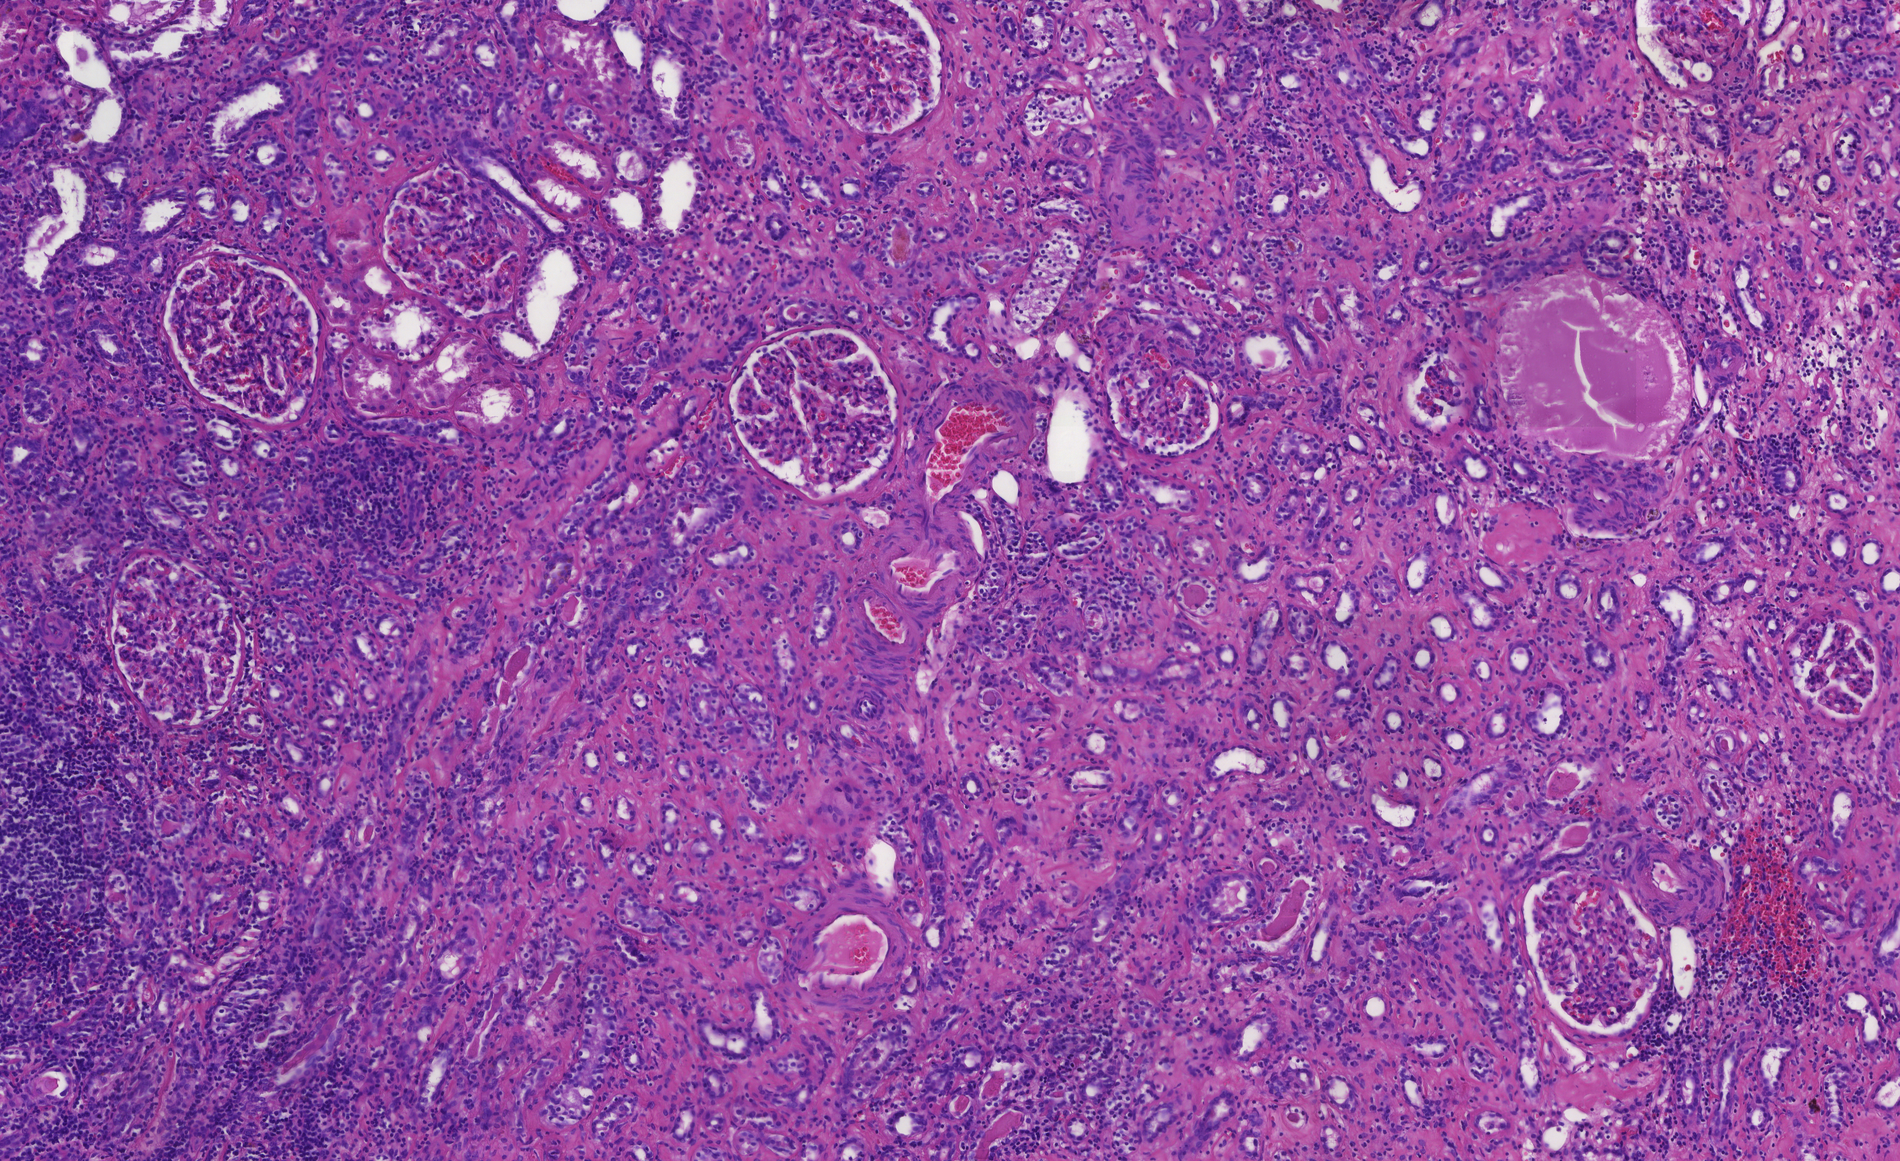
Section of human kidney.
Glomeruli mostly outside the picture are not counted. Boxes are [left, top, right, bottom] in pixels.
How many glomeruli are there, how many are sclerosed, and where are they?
8 glomeruli, none sclerosed.
Normal:
- [107, 549, 248, 732]
- [160, 242, 329, 431]
- [380, 162, 545, 318]
- [725, 327, 903, 497]
- [799, 0, 949, 140] (cut by the edge)
- [1107, 353, 1223, 454]
- [1519, 870, 1667, 1038]
- [1784, 619, 1884, 722]